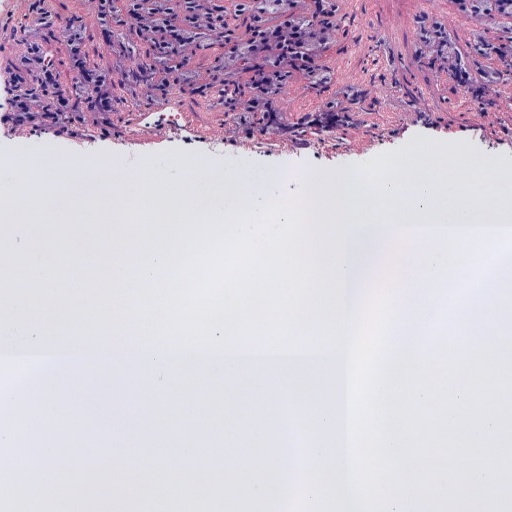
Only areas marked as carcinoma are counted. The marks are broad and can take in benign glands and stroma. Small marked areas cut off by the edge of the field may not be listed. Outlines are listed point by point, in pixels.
H&E section of a prostate core biopsy.
Diagnosis: adenocarcinoma
Gleason pattern 5: nearly all of the tissue
Pattern 5:
(0, 0) (12, 127) (334, 148) (432, 96) (511, 118) (511, 0)